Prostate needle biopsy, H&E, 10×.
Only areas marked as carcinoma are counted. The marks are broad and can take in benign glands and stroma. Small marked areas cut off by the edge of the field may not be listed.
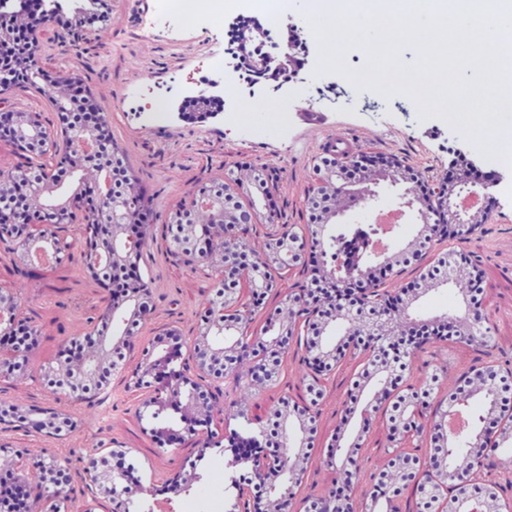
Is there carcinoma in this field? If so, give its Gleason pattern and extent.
Yes: adenocarcinoma of the prostate, Gleason patterns 3 and 4.
Pattern 3 in about 45% and pattern 4 in about 25% of the tissue.